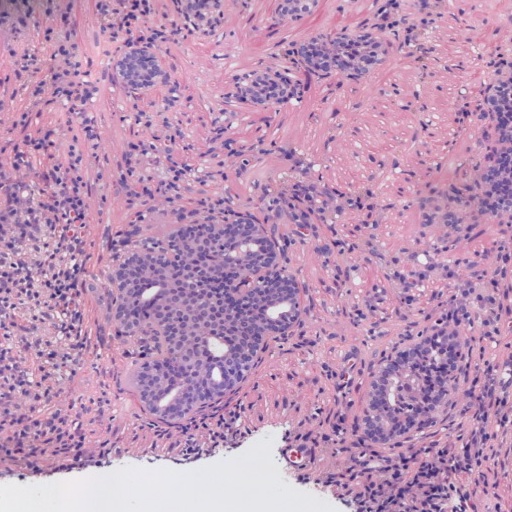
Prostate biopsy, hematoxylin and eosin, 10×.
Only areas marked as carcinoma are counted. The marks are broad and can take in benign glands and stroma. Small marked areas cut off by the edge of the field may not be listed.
Benign prostatic tissue; no carcinoma.